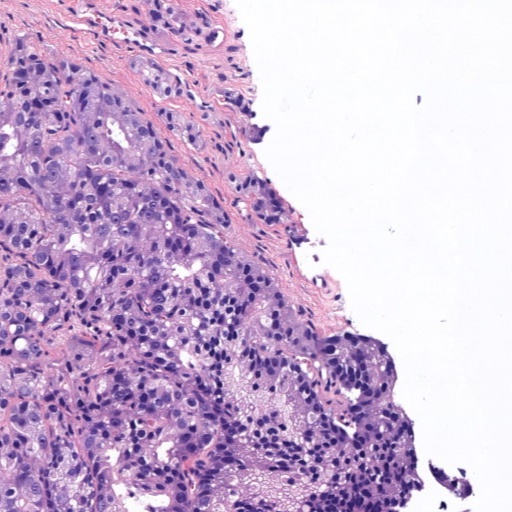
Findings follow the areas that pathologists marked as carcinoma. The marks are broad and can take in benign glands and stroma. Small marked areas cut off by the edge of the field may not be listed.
H&E section of a prostate core biopsy.
Adenocarcinoma, Gleason pattern 4 in about 70% of the tissue.
Cribriform pattern: absent.